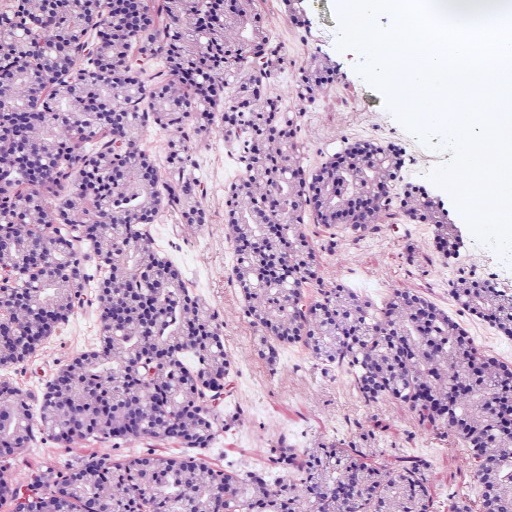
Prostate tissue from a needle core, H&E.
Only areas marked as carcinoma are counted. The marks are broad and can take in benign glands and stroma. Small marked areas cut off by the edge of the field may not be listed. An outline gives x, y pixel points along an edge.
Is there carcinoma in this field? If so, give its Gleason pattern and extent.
Yes: prostatic adenocarcinoma, Gleason pattern 4.
Pattern 4 in nearly all of the tissue.
Pattern 4:
0,0 0,511 511,511 511,276 406,178 437,157 332,56 330,0